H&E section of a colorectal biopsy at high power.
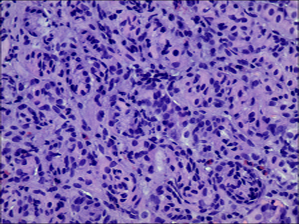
Impression: adenocarcinoma.